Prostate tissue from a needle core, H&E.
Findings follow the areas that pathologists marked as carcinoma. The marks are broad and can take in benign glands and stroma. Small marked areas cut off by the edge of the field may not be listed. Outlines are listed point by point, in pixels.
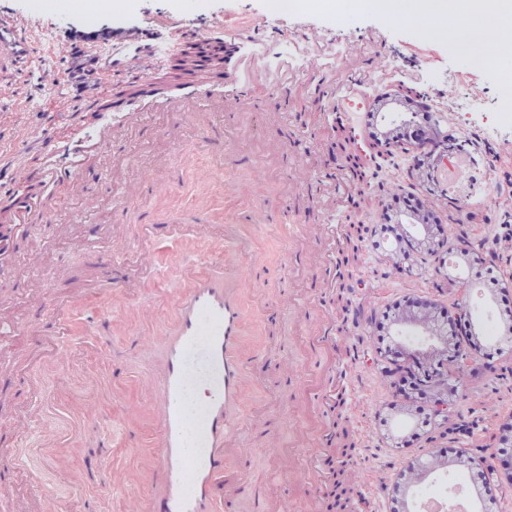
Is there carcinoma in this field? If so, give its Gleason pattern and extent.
Yes: prostatic adenocarcinoma, Gleason pattern 3.
Pattern 3 in about 20% of the tissue.
Pattern 3:
391,80 360,108 359,146 371,159 406,165 414,175 387,194 362,234 362,252 405,279 426,275 448,290 390,299 371,336 375,367 402,377 370,415 372,442 405,455 388,483 386,511 501,511 500,485 511,489 511,405 477,461 440,420 457,397 455,375 475,390 485,379 481,365 495,371 511,362 509,288 495,265 465,246 457,228 461,215 495,205 507,172 418,80